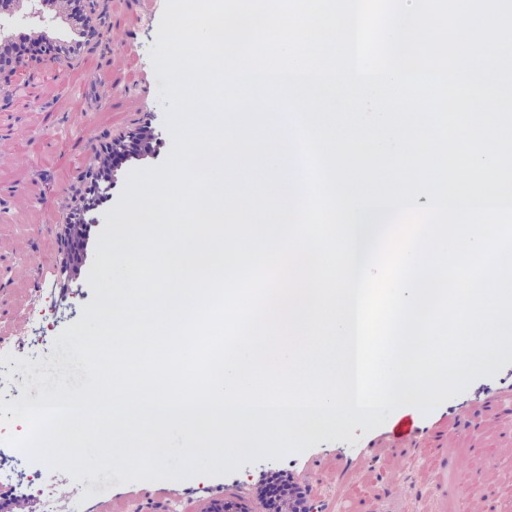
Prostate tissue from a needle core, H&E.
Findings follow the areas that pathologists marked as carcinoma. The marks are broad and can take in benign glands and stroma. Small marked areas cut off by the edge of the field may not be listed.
Benign prostatic tissue; no carcinoma.